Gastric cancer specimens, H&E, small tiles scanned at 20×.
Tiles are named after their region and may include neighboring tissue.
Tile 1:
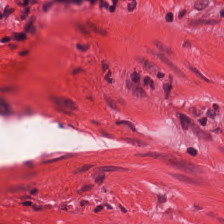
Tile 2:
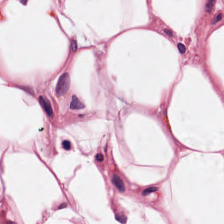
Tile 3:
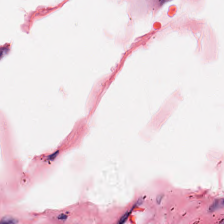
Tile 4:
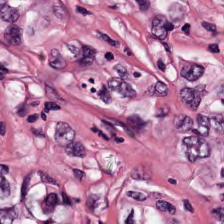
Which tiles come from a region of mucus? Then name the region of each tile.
None of them.
Tile 1: muscle.
Tile 2: adipose tissue.
Tile 3: adipose tissue.
Tile 4: tumor epithelium.